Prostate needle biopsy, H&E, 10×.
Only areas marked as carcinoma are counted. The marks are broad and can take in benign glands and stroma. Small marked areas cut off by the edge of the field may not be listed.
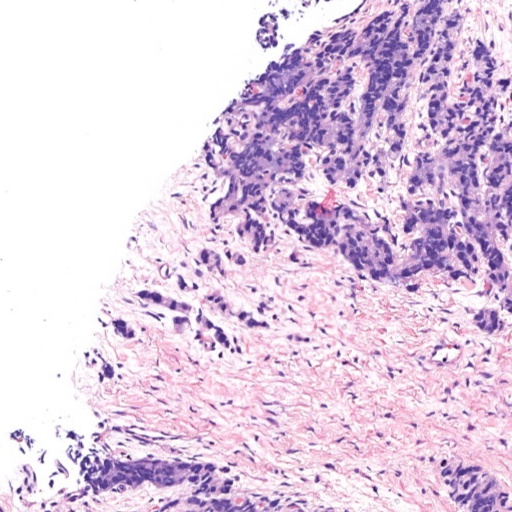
Diagnosis: adenocarcinoma
Gleason pattern 5: about 45% of the tissue